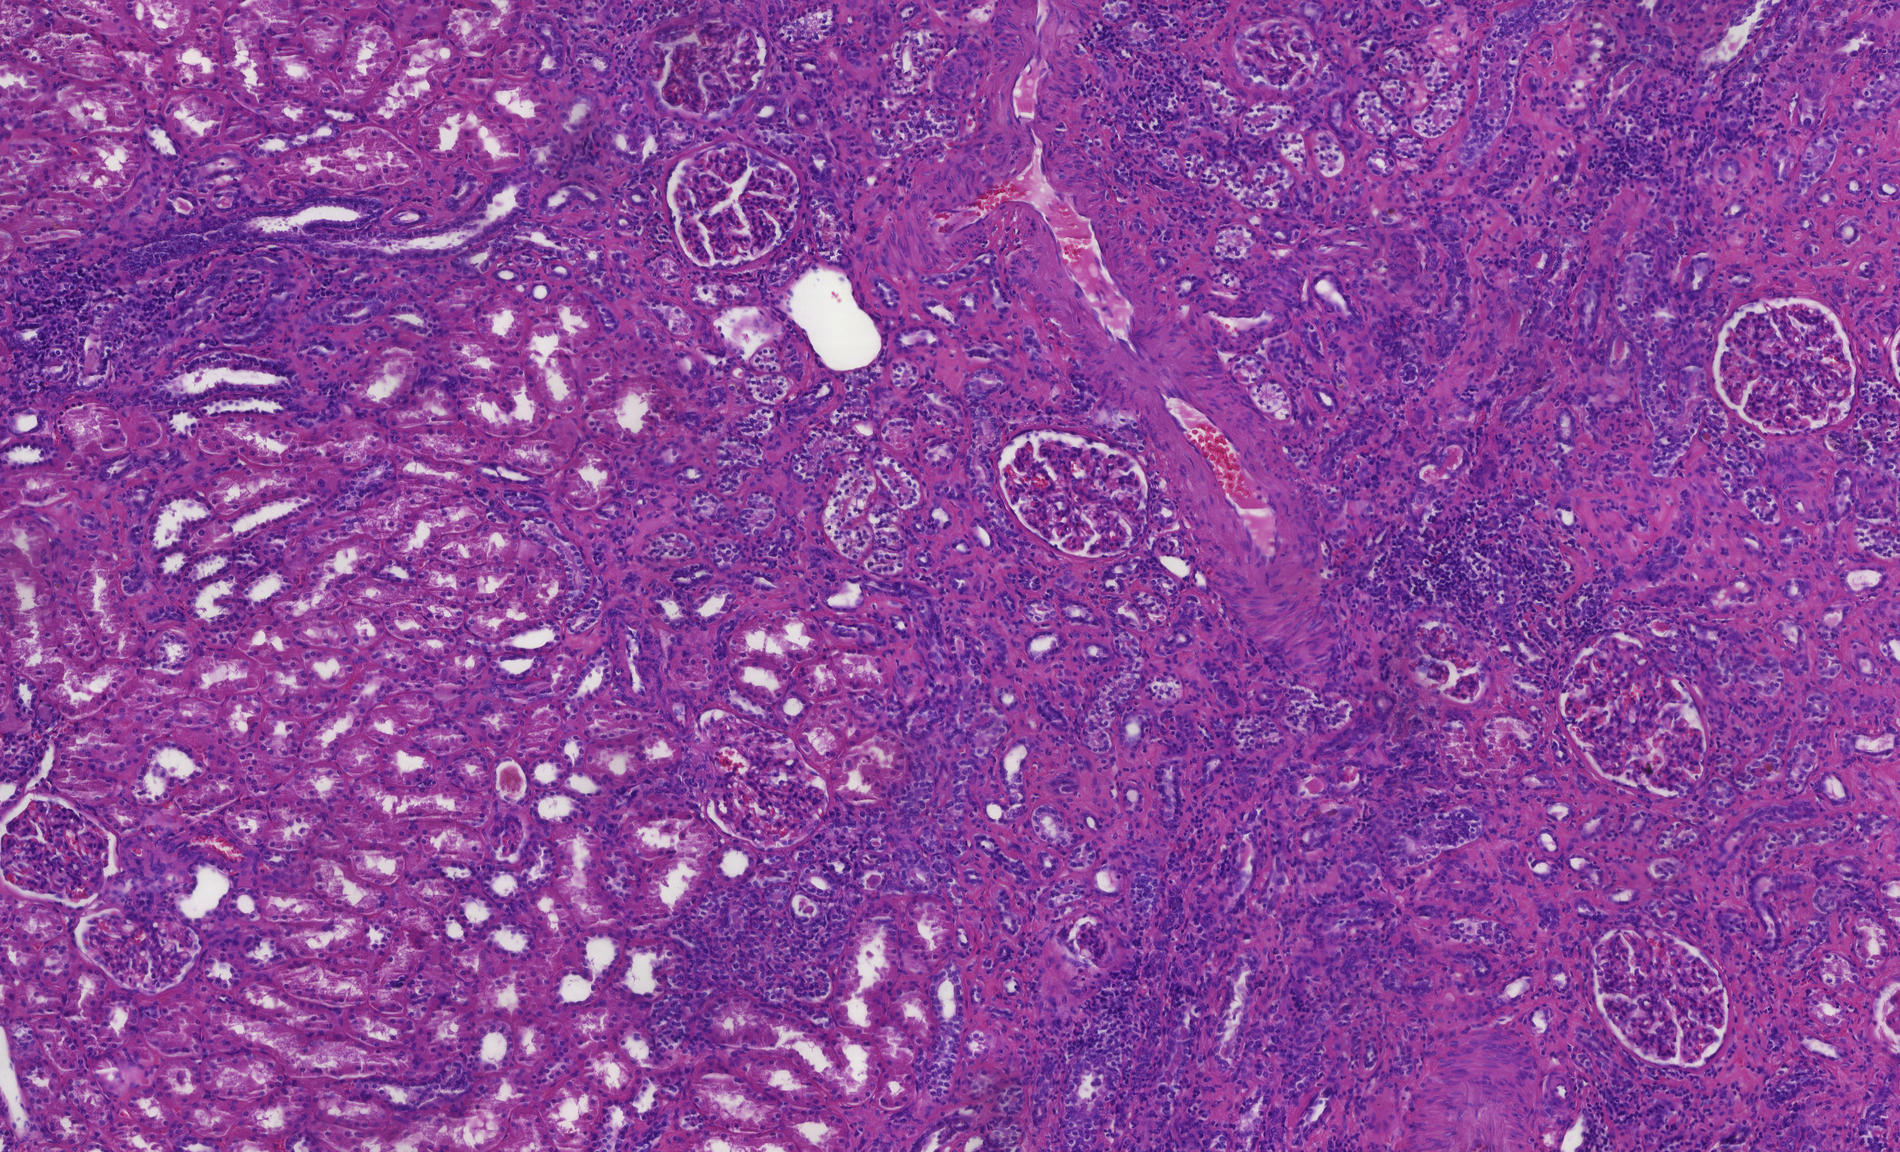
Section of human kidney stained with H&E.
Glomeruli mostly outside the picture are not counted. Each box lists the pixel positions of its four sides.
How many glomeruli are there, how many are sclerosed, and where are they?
10 glomeruli, none sclerotic.
Non-sclerosed:
- left=0, top=790, right=126, bottom=907 (cut by the edge)
- left=65, top=901, right=204, bottom=994
- left=646, top=17, right=771, bottom=117
- left=659, top=138, right=807, bottom=272
- left=695, top=710, right=834, bottom=847
- left=995, top=430, right=1153, bottom=558
- left=1231, top=19, right=1318, bottom=89
- left=1556, top=628, right=1713, bottom=803
- left=1589, top=924, right=1734, bottom=1069
- left=1713, top=293, right=1858, bottom=433